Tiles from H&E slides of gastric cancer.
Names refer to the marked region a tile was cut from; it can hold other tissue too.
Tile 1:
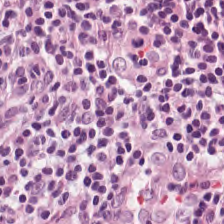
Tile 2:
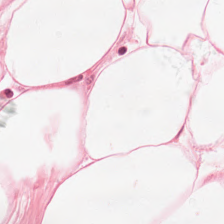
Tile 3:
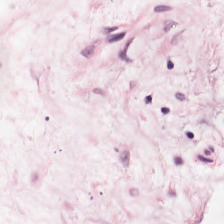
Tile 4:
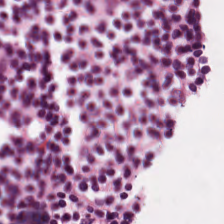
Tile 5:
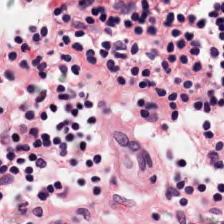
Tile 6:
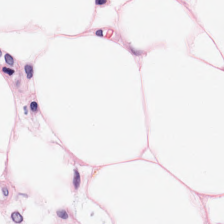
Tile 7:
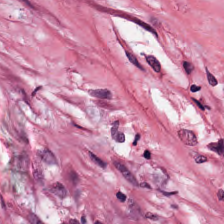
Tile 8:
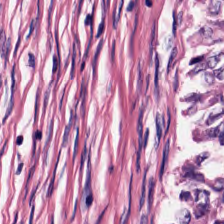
Tile 1: lymphocyte aggregate.
Tile 2: adipose tissue.
Tile 3: mucin.
Tile 4: lymphocyte aggregate.
Tile 5: lymphocyte aggregate.
Tile 6: adipose tissue.
Tile 7: stroma.
Tile 8: smooth muscle.